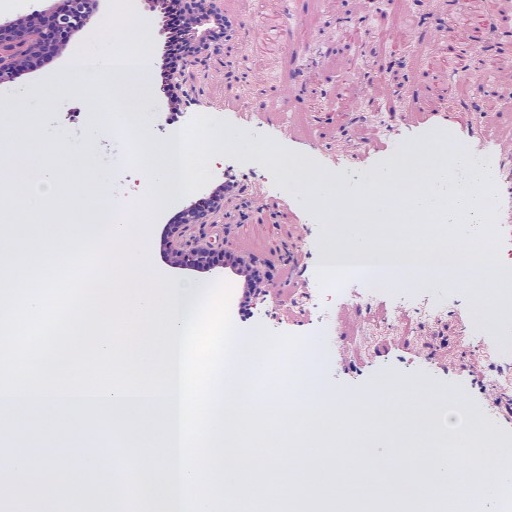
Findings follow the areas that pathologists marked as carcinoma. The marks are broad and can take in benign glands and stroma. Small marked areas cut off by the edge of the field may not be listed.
Prostate biopsy, hematoxylin and eosin, 10×.
Benign prostatic tissue; no carcinoma.